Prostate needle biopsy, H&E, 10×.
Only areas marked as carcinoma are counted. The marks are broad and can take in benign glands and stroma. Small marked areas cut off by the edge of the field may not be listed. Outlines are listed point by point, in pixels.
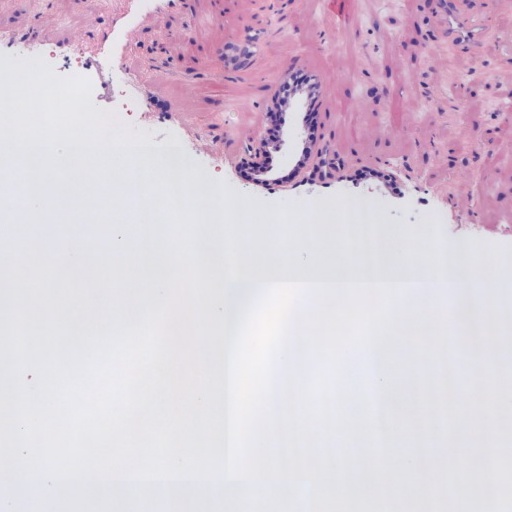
Benign prostatic tissue; no carcinoma.